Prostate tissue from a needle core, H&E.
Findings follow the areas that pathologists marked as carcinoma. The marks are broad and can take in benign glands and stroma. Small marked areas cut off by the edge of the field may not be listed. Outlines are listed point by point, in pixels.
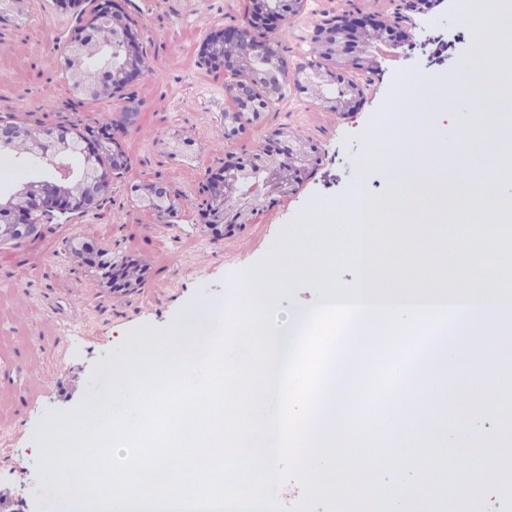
Adenocarcinoma, Gleason pattern 3 in about 65% of the tissue.
Pattern 3:
0,274 46,244 109,301 144,301 156,286 155,268 140,259 144,247 181,231 207,155 197,198 204,234 223,256 258,239 323,173 313,126 333,132 339,147 339,130 354,130 362,117 355,79 402,58 410,42 403,24 421,23 446,0 343,0 325,21 320,0 230,0 229,9 206,12 177,45 206,84 213,124 149,154 130,140 156,67 156,32 141,5 38,0 59,79 44,121 0,123 0,151 44,163 49,176 0,197
26,0 0,0 0,62 12,52 31,23 31,5